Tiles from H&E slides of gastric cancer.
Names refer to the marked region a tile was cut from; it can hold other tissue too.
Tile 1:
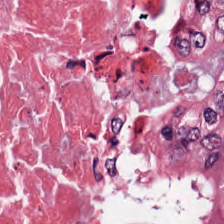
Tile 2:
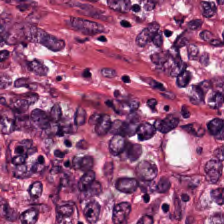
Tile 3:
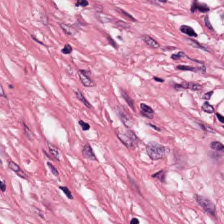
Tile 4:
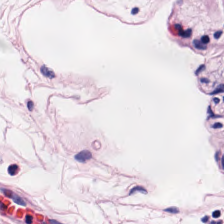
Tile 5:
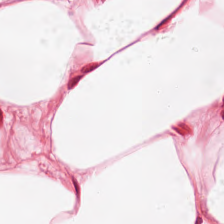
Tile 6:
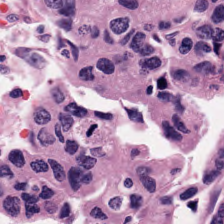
Tile 1: debris.
Tile 2: tumor epithelium.
Tile 3: stroma.
Tile 4: adipose tissue.
Tile 5: adipose tissue.
Tile 6: tumor epithelium.